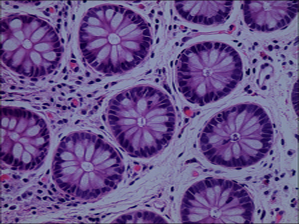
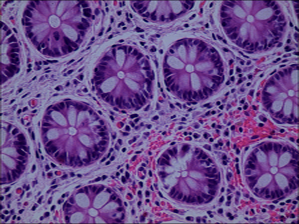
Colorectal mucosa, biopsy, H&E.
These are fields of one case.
Findings: benign colorectal glands without dysplasia.